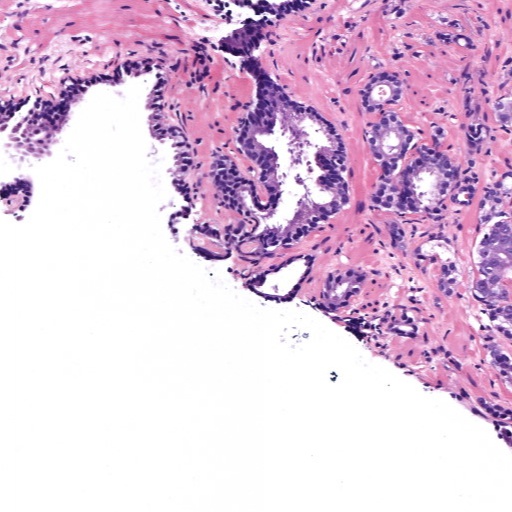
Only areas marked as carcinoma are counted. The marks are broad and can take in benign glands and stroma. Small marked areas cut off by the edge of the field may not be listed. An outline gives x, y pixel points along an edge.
Prostate tissue from a needle core, H&E.
Adenocarcinoma of the prostate, Gleason pattern 3 in under 5% of the tissue.
Pattern 3:
376,70 365,78 360,97 362,106 372,116 365,130 368,151 383,169 386,181 401,171 403,157 413,146 415,136 397,112 405,93 403,78 393,70